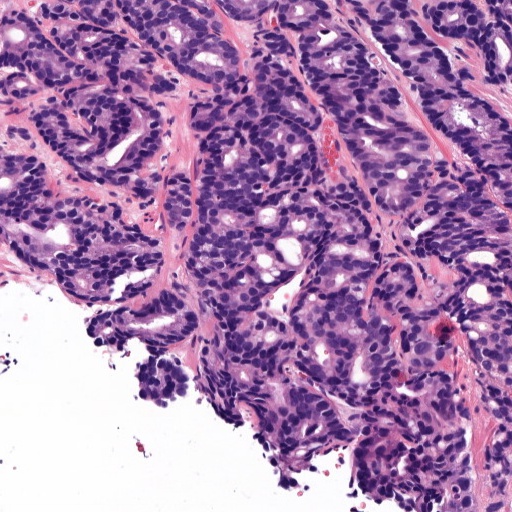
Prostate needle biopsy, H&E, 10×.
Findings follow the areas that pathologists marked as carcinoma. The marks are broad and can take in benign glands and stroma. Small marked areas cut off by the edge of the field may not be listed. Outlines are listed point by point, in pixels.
Prostatic adenocarcinoma, Gleason pattern 4 in about 50% of the tissue.
Cribriform glands are present.
Pattern 4:
0,0 0,65 6,69 0,97 27,114 73,174 104,187 127,187 152,169 167,145 167,122 143,95 174,92 171,78 153,67 155,56 204,88 227,85 241,66 224,16 259,19 274,5 278,26 297,34 310,92 328,111 388,216 403,217 398,231 406,247 464,276 445,302 471,359 503,388 485,385 474,398 494,419 481,455 494,495 504,502 511,487 511,220 488,201 490,186 470,165 432,154 434,139 404,103 398,78 335,20 325,0
201,131 181,266 214,329 234,330 230,349 246,364 308,365 341,405 373,409 407,360 390,318 367,312 382,240 355,178 325,182 312,139 281,114